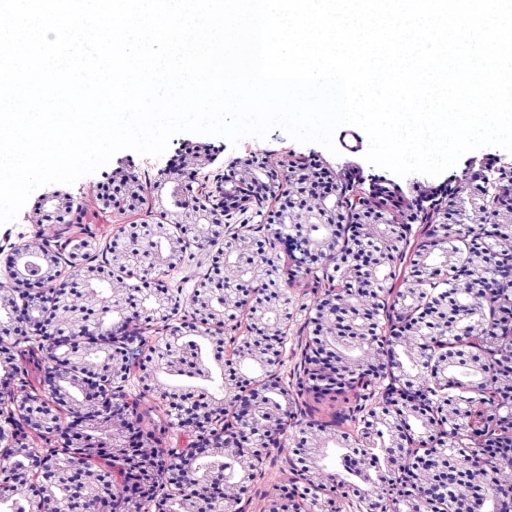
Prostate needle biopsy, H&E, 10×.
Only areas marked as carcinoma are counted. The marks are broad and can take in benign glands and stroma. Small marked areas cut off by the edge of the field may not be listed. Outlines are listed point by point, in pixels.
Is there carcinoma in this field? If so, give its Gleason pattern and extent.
Yes: adenocarcinoma, Gleason pattern 4.
Pattern 4 in nearly all of the tissue.
Pattern 4:
511,159 219,158 12,225 0,506 511,511